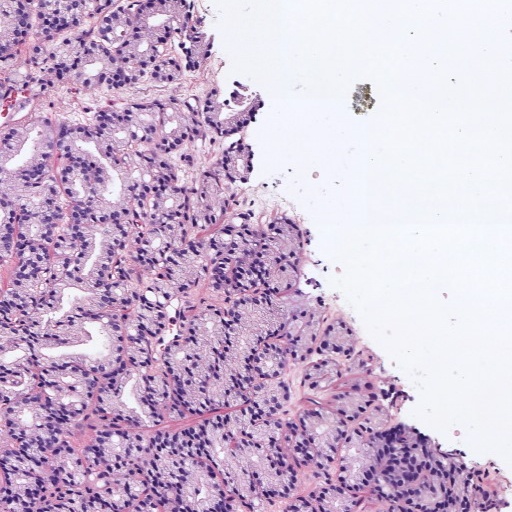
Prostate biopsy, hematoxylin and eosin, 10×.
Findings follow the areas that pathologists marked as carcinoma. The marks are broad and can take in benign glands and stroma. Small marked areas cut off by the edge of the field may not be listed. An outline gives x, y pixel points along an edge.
Diagnosis: adenocarcinoma of the prostate
Gleason pattern 4: nearly all of the tissue
Pattern 4:
(0, 0) (0, 511) (511, 511) (457, 426) (404, 419) (417, 398) (325, 290) (343, 269) (260, 201) (283, 183) (256, 178) (267, 102) (221, 81) (210, 10)